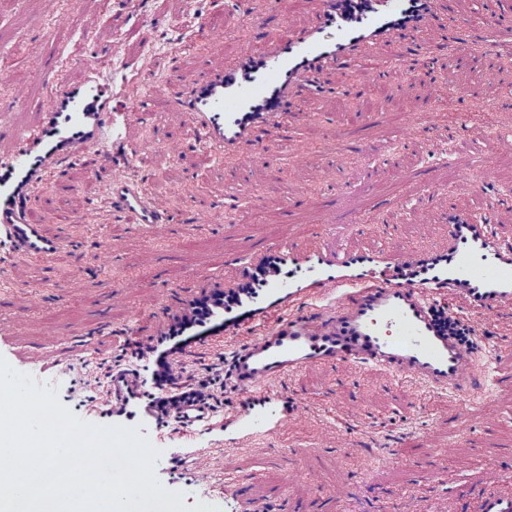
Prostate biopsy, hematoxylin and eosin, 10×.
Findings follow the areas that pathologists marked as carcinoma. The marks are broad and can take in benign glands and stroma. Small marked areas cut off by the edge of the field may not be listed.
Benign prostatic tissue; no carcinoma.